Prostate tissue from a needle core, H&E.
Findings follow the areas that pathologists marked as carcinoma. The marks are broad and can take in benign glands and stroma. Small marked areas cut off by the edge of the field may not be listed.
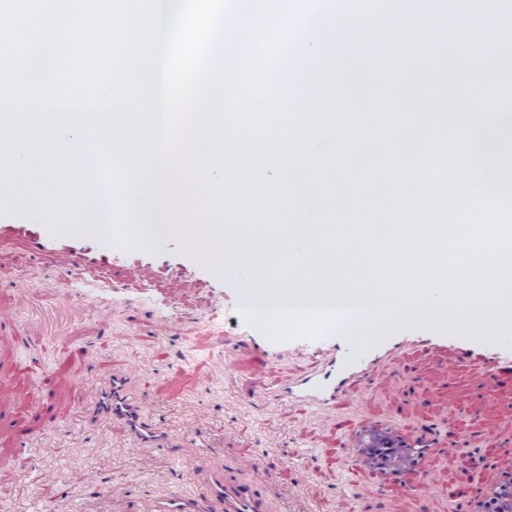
Adenocarcinoma of the prostate, Gleason pattern 4 in about 5% of the tissue.